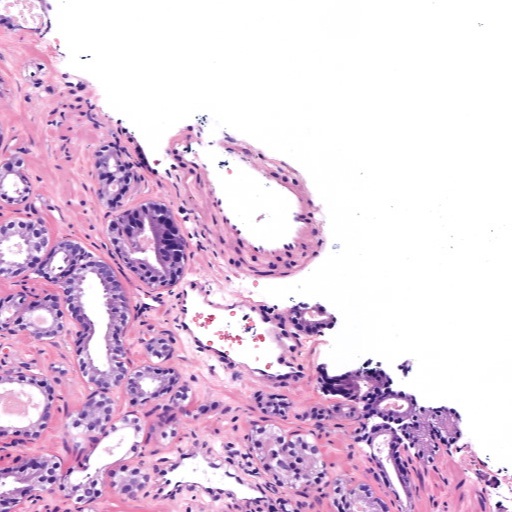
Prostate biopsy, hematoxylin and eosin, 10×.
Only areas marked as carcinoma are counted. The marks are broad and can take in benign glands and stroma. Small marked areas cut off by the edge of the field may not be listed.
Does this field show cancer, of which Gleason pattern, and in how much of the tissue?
Yes: adenocarcinoma, Gleason pattern 3.
Pattern 3 in about 30% of the tissue.